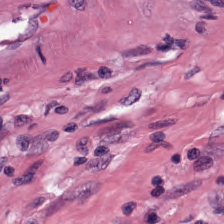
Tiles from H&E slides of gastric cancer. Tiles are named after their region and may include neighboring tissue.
Stroma.
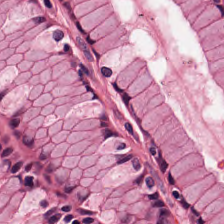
Normal gastric mucosa.
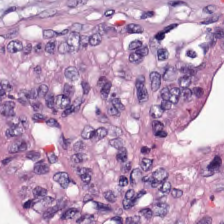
Tumor epithelium.
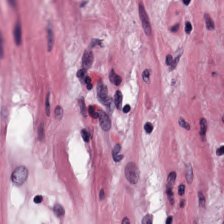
Smooth muscle.